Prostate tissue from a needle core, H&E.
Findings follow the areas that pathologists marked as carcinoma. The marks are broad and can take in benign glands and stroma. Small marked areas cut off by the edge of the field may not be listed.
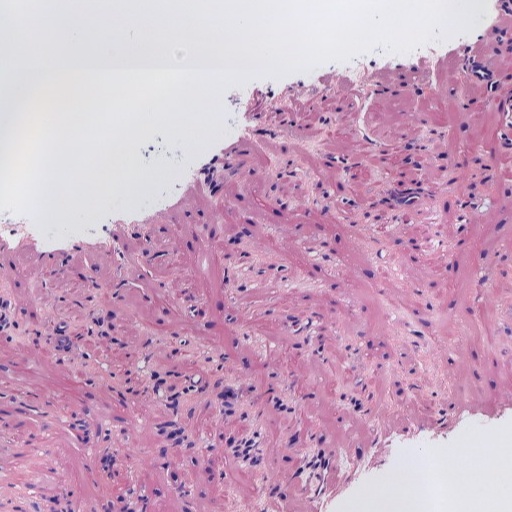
No carcinoma. Benign prostate.